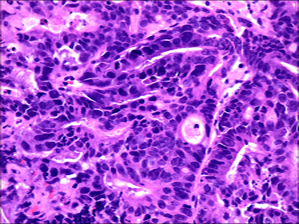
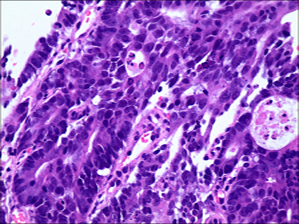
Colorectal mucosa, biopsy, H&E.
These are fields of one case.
Impression: colorectal adenocarcinoma.